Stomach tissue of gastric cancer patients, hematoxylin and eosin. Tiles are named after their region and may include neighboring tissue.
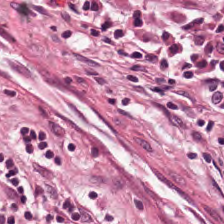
Tissue class: stroma.
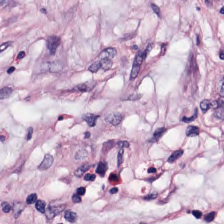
Tissue class: stroma.